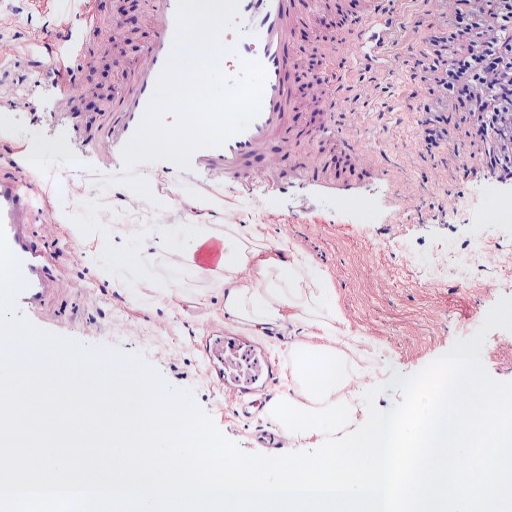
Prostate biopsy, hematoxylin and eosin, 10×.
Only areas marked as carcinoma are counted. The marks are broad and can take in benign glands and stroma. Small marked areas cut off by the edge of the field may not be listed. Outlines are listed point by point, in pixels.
Prostatic adenocarcinoma, Gleason pattern 4 in about 10% of the tissue.
Pattern 4:
(430, 3) (421, 17) (421, 146) (440, 161) (511, 166) (511, 0)